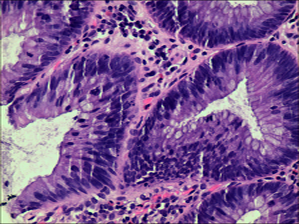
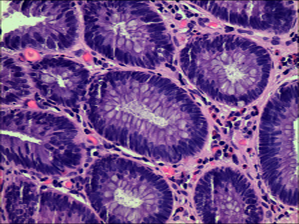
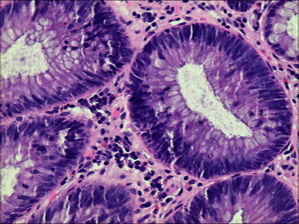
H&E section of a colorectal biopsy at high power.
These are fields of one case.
Diagnosis: low-grade dysplasia (intraepithelial neoplasia).